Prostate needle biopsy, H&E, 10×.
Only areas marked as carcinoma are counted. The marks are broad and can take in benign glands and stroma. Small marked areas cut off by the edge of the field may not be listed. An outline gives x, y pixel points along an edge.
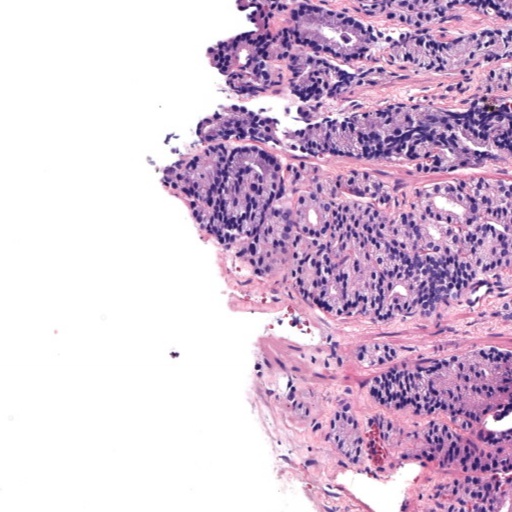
Diagnosis: prostatic adenocarcinoma
Gleason pattern 4: about 70% of the tissue
No cribriform glands.
Pattern 4:
267,0 272,28 295,40 284,90 297,108 351,97 377,62 432,76 487,70 458,113 391,105 287,136 308,157 389,158 438,178 403,187 365,167 329,175 217,138 166,166 165,193 217,254 240,256 255,284 286,270 320,321 378,328 357,364 392,412 496,421 511,410 511,176 483,170 479,147 511,150 511,65 499,65 511,61 511,0
337,396 329,421 330,446 356,469 378,458 373,428 391,458 448,476 433,485 433,498 445,511 511,511 511,437 492,437 438,421 398,426 378,410 355,408 344,395